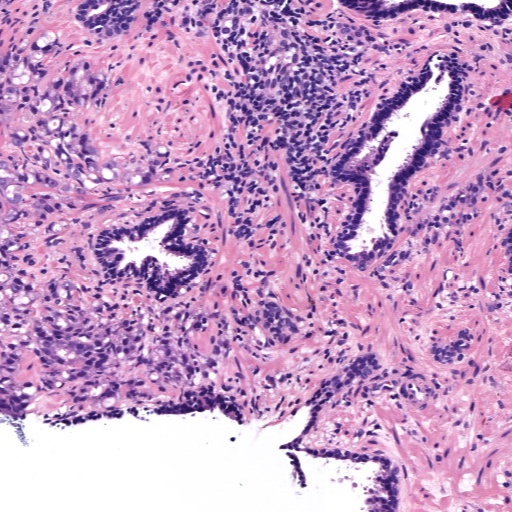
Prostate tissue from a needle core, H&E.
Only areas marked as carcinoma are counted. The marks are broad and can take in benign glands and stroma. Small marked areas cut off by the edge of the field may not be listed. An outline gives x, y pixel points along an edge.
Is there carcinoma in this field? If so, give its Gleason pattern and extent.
Yes: adenocarcinoma of the prostate, Gleason pattern 4.
Pattern 4 in about 15% of the tissue.
No cribriform glands.
Pattern 4:
(0, 41) (0, 386) (31, 405) (110, 374) (154, 373) (183, 385) (202, 367) (189, 308) (175, 307) (149, 328) (132, 314) (83, 308) (69, 275) (39, 281) (43, 252) (68, 233) (54, 215) (106, 187) (123, 167) (77, 122) (106, 89) (97, 68) (63, 46) (62, 29)